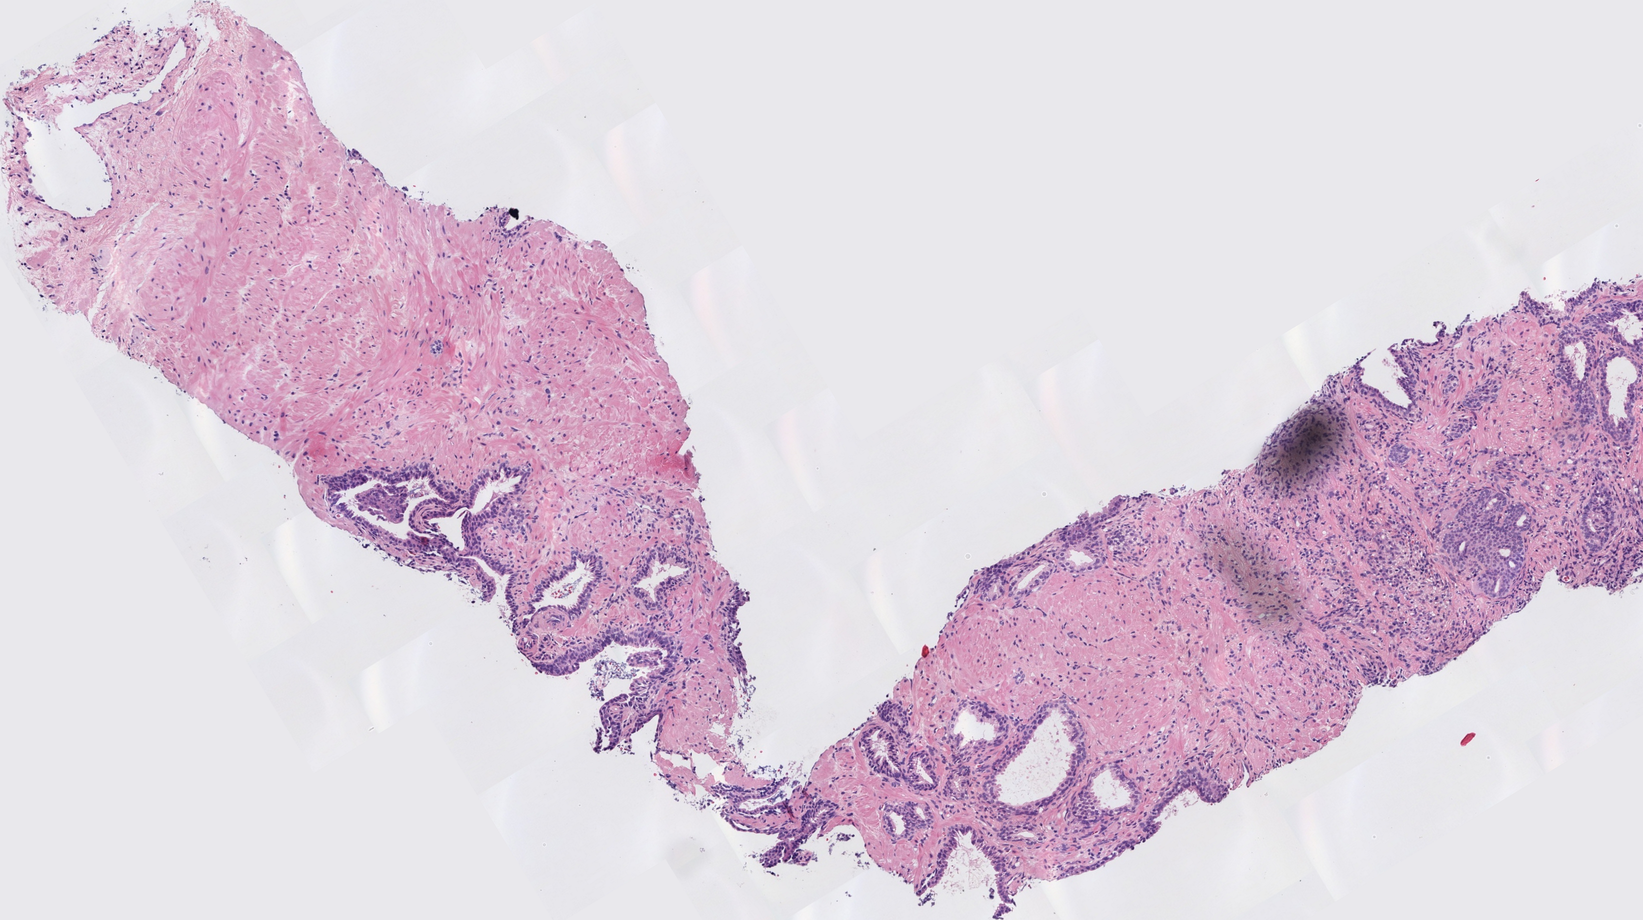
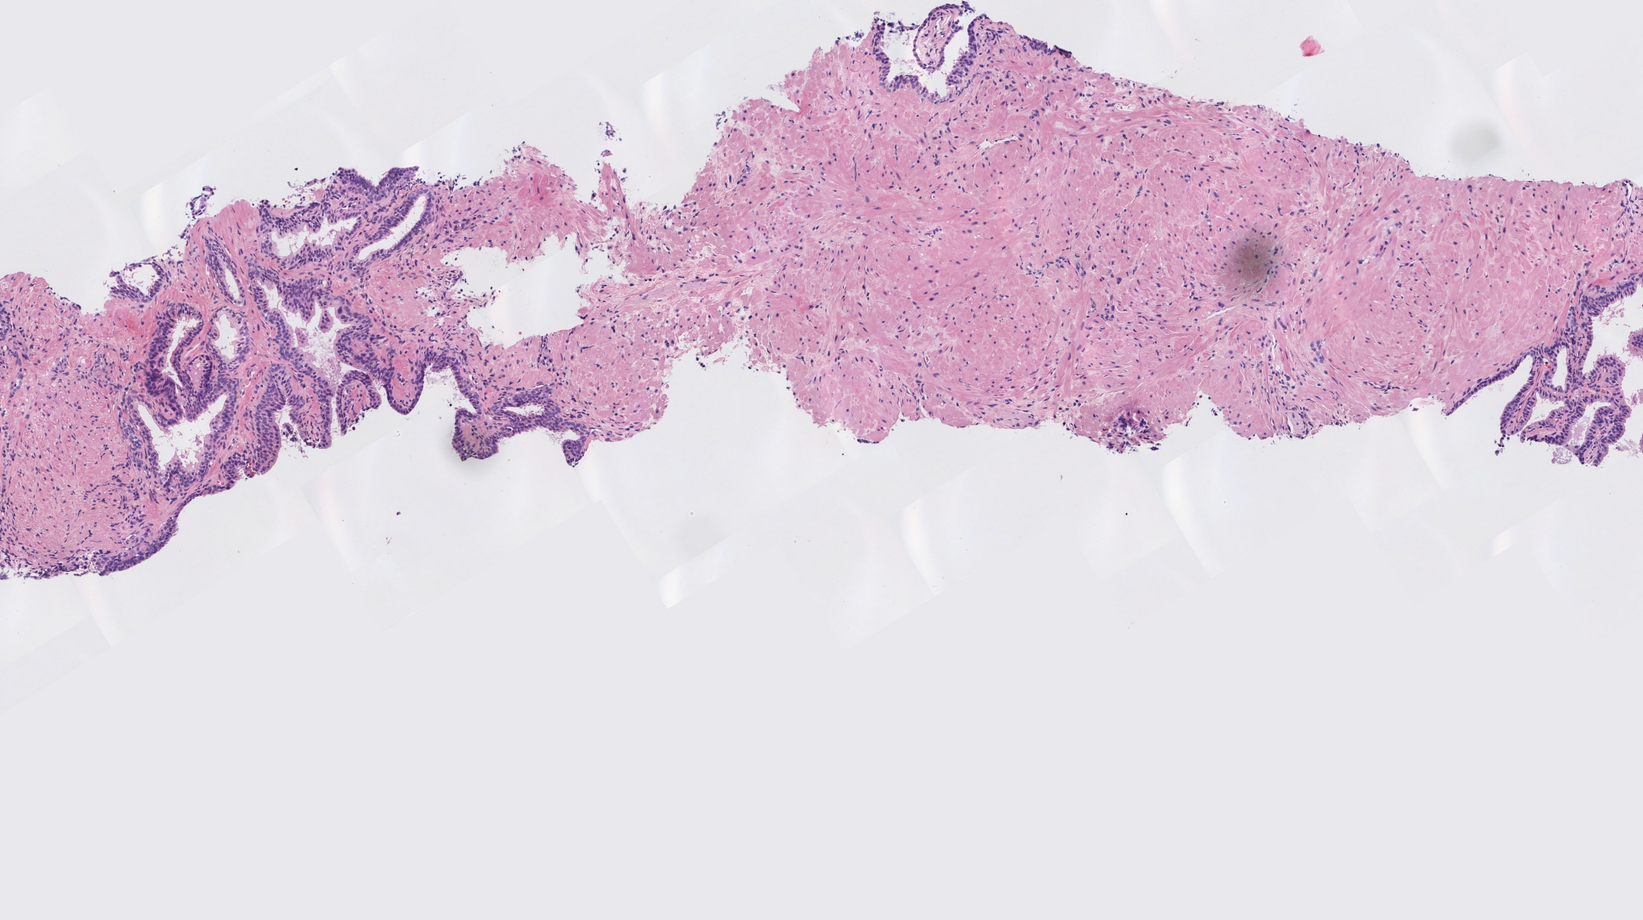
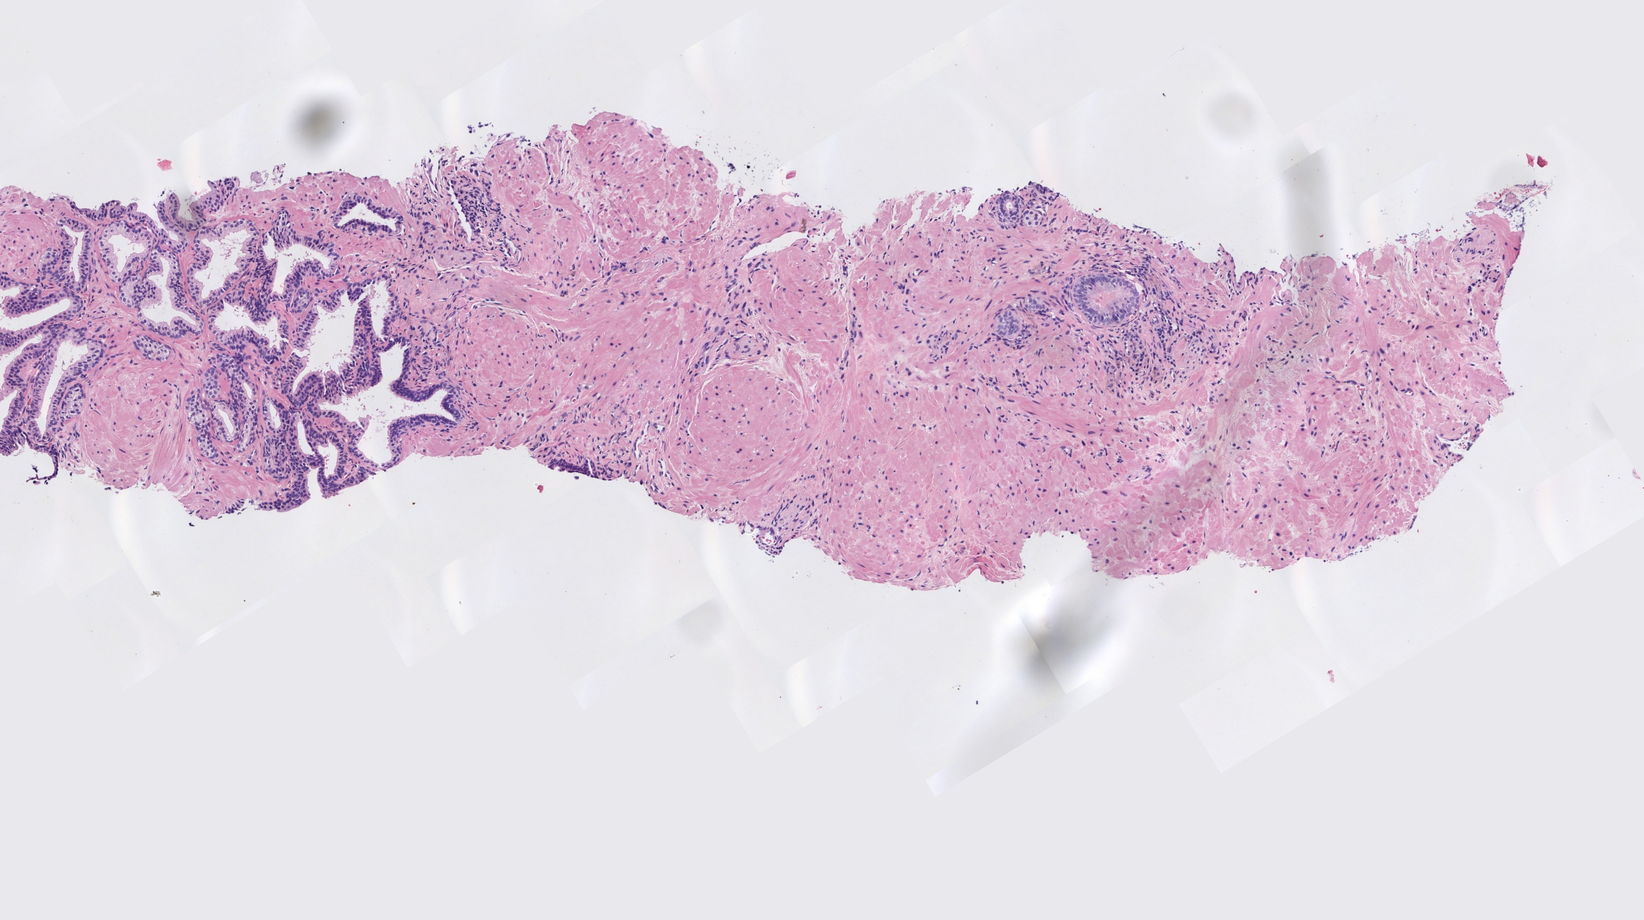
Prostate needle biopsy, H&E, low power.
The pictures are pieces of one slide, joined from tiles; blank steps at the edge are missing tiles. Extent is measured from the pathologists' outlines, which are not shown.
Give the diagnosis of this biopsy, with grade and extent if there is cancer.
Benign prostatic tissue; no carcinoma.